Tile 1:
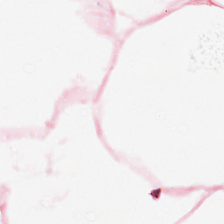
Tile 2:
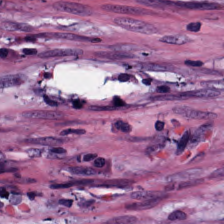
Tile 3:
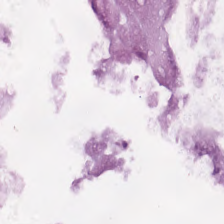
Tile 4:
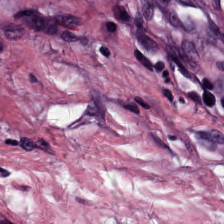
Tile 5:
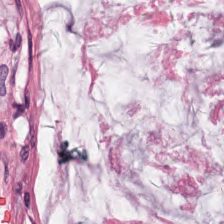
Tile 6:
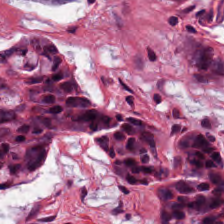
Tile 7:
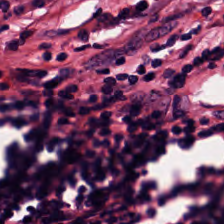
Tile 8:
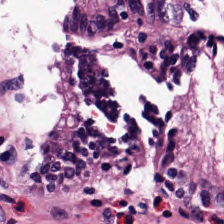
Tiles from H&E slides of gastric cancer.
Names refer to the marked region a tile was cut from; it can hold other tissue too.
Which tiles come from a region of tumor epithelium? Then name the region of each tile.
Tiles 6 and 8.
Tile 1: adipose tissue.
Tile 2: stroma.
Tile 3: mucus.
Tile 4: stroma.
Tile 5: mucus.
Tile 6: tumor epithelium.
Tile 7: lymphocyte aggregate.
Tile 8: tumor epithelium.